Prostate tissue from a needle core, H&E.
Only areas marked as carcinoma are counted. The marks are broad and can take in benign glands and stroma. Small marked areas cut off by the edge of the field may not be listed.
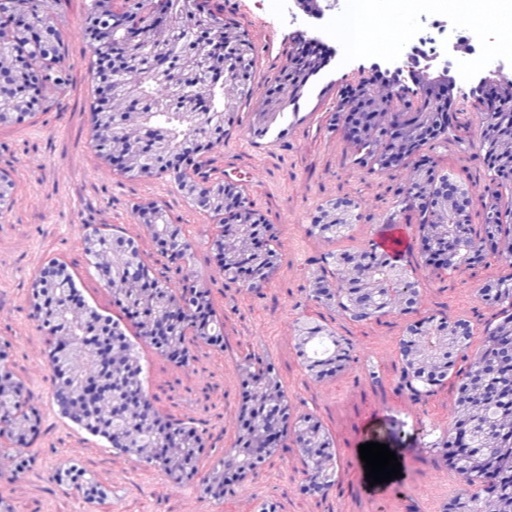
Adenocarcinoma of the prostate, Gleason pattern 4 in about 5% of the tissue.
No cribriform glands.